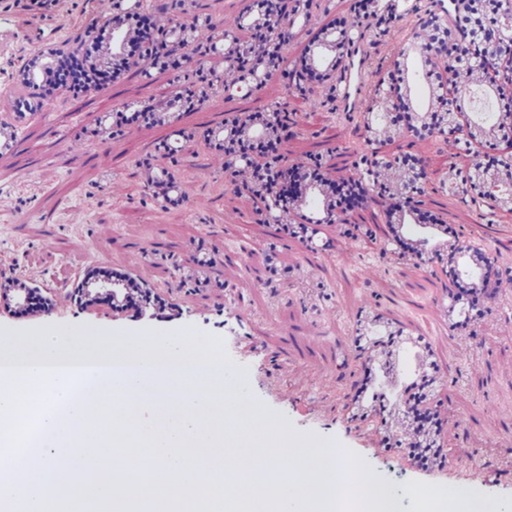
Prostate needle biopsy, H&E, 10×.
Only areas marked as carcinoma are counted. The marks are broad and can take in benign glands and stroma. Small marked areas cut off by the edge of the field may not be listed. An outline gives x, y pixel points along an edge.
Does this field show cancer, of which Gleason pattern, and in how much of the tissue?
Yes: prostatic adenocarcinoma, Gleason pattern 4.
Pattern 4 in about 60% of the tissue.
Cribriform pattern: absent.
Pattern 4:
157,293 153,290 141,290 124,285 118,279 103,280 97,277 89,277 84,282 75,284 74,287 71,286 72,288 61,300 49,302 37,293 25,288 8,286 0,289 0,316 14,315 15,317 39,318 50,312 66,310 67,308 138,304 156,300
32,0 22,90 0,124 0,166 22,149 38,106 152,90 103,121 94,139 146,169 142,220 188,215 189,188 173,169 215,152 252,190 266,232 287,257 324,261 338,239 380,237 408,279 363,308 346,420 424,467 439,464 450,432 436,402 436,361 409,316 424,294 447,283 446,324 488,330 496,302 511,298 511,5 106,0 82,47 44,50 84,0